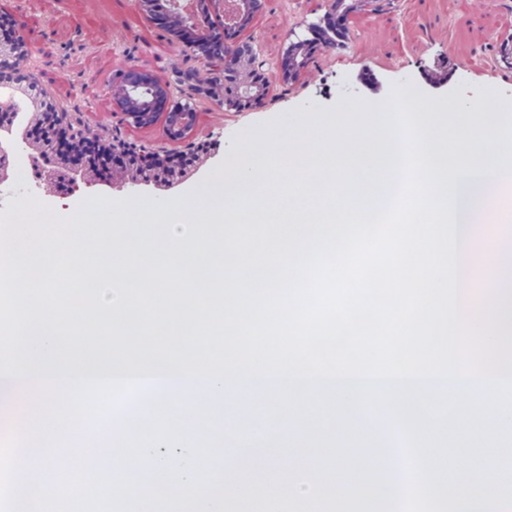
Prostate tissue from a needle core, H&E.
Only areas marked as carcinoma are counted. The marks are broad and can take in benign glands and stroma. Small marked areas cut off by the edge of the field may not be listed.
Adenocarcinoma of the prostate, Gleason pattern 3 in about 25% and pattern 4 in about 5% of the tissue.